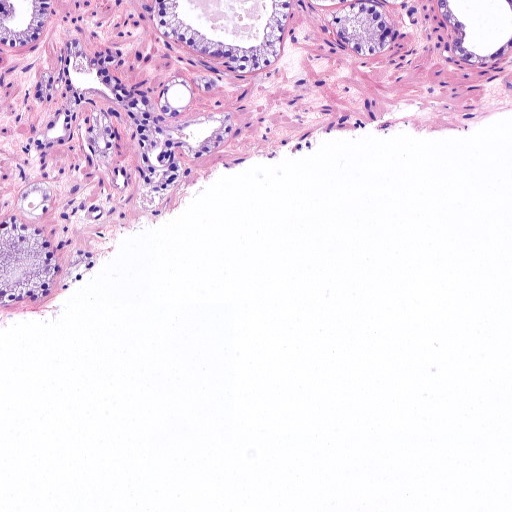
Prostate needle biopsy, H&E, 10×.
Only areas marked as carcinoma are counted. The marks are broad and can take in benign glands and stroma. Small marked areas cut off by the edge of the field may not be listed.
Adenocarcinoma of the prostate, Gleason pattern 3 in about 25% of the tissue.